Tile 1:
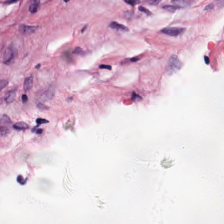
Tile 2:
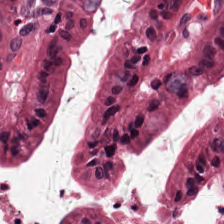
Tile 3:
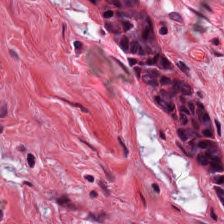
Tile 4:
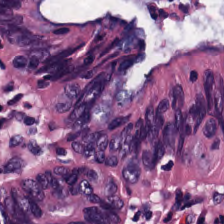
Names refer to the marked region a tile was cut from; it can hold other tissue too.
Tiles from H&E slides of gastric cancer.
Tile 1: stroma.
Tile 2: tumor epithelium.
Tile 3: stroma.
Tile 4: tumor epithelium.